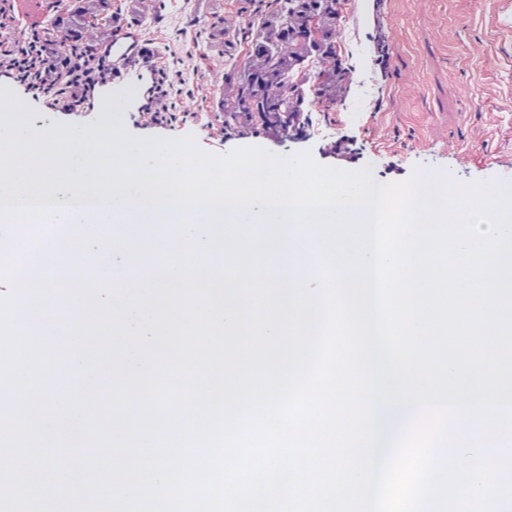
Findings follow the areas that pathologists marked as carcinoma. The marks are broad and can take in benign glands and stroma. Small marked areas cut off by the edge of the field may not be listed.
Prostate biopsy, hematoxylin and eosin, 10×.
Adenocarcinoma of the prostate, Gleason pattern 5 in about 50% of the tissue.